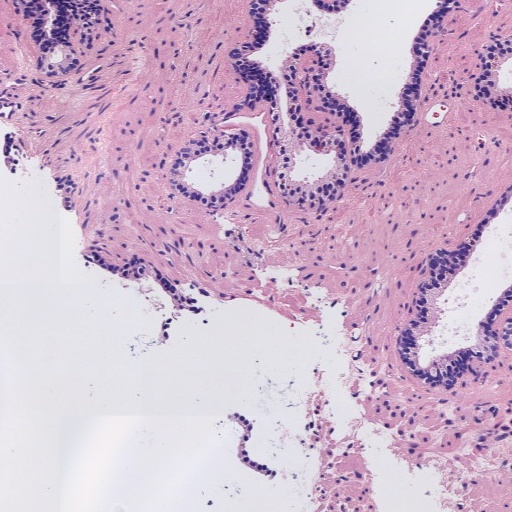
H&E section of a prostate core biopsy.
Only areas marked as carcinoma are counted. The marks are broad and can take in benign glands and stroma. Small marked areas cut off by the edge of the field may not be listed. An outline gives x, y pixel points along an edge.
Benign prostatic tissue; no carcinoma.